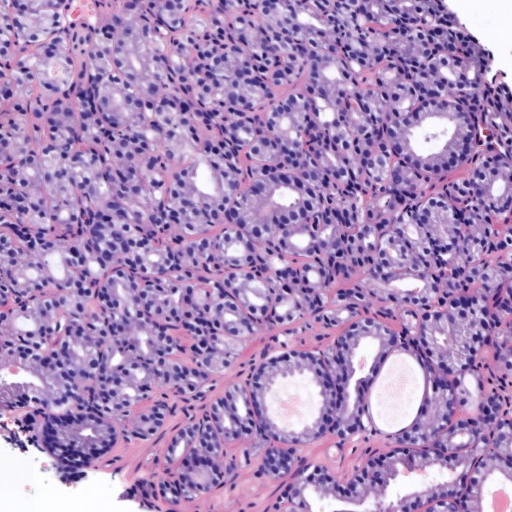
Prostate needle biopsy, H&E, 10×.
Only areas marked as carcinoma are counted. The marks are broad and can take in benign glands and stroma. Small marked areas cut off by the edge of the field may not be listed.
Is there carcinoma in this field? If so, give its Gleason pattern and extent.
Yes: adenocarcinoma, Gleason pattern 4.
Pattern 4 in about 65% of the tissue.
No cribriform glands.